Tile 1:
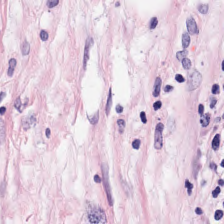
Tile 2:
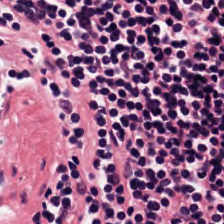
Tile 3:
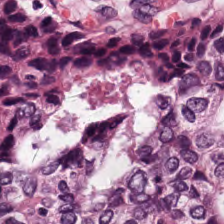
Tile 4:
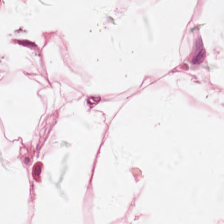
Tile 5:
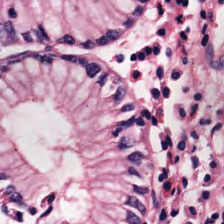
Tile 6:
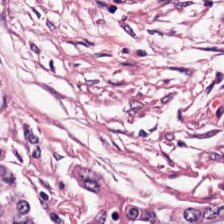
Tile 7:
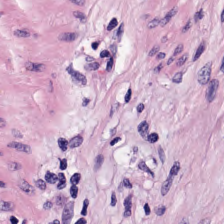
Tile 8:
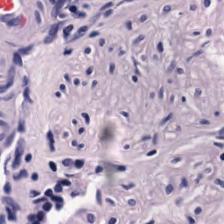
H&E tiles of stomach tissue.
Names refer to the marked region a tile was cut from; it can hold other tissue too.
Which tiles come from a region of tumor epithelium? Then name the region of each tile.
Tile 3.
Tile 1: stroma.
Tile 2: lymphocyte aggregate.
Tile 3: tumor epithelium.
Tile 4: adipose tissue.
Tile 5: normal mucosa.
Tile 6: stroma.
Tile 7: muscle.
Tile 8: stroma.